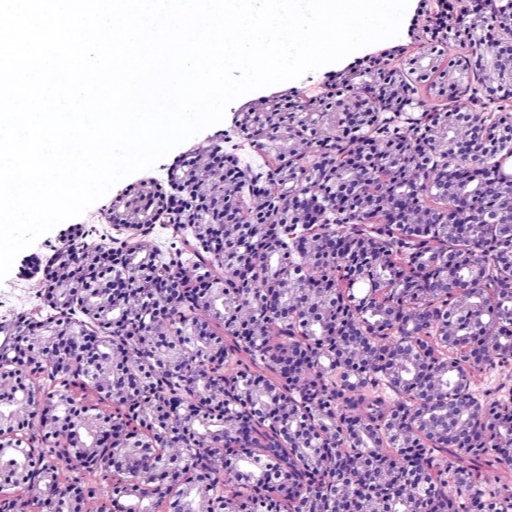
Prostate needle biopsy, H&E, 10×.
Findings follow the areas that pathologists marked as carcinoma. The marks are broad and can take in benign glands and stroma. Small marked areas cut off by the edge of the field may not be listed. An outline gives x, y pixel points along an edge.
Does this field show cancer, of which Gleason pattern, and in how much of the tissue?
Yes: adenocarcinoma, Gleason pattern 4.
Pattern 4 in nearly all of the tissue.
Pattern 4:
511,0 432,0 379,64 243,111 129,198 1,338 0,511 511,511